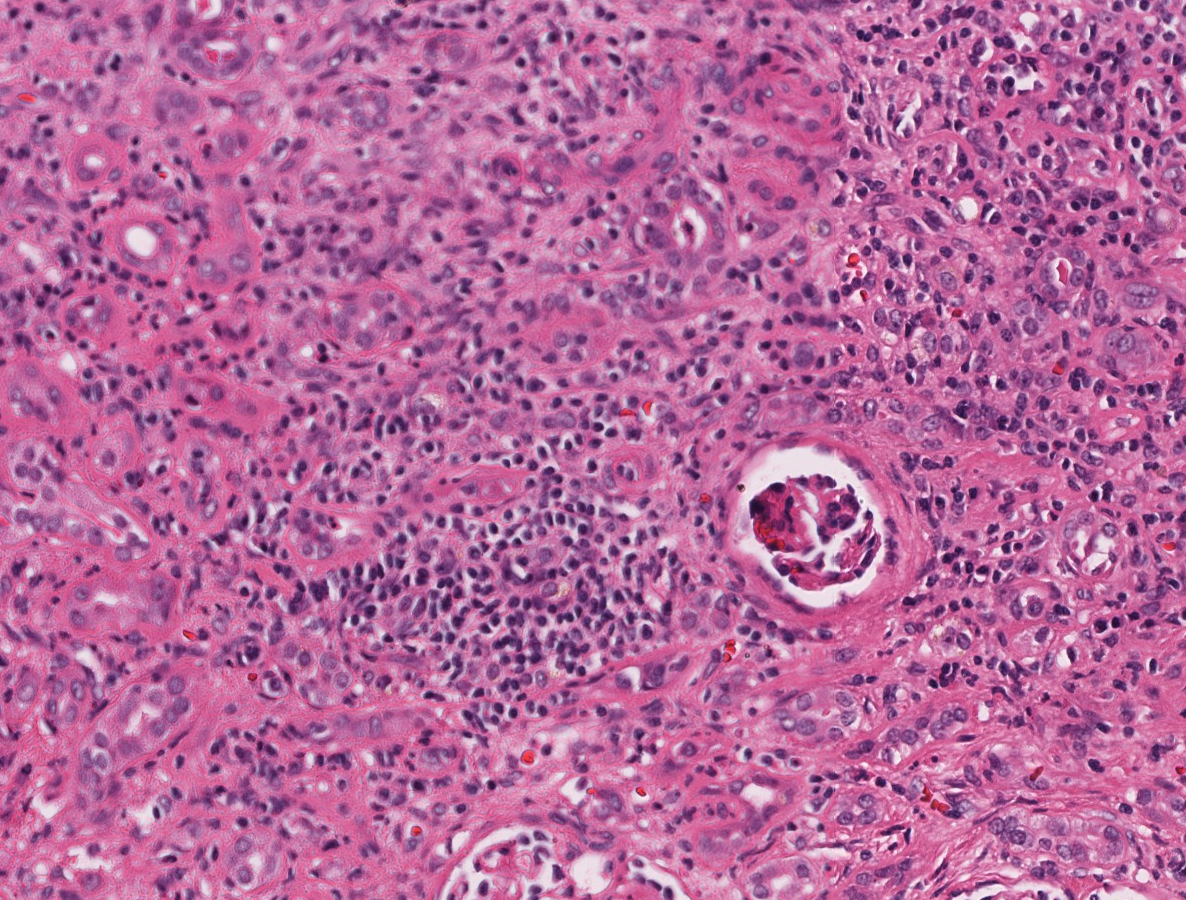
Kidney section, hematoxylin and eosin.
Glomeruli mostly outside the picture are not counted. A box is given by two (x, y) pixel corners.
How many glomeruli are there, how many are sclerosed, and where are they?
2 glomeruli, none sclerosed.
Normal:
- (422, 809)-(699, 899) (cut by the edge)
- (712, 436)-(917, 625)